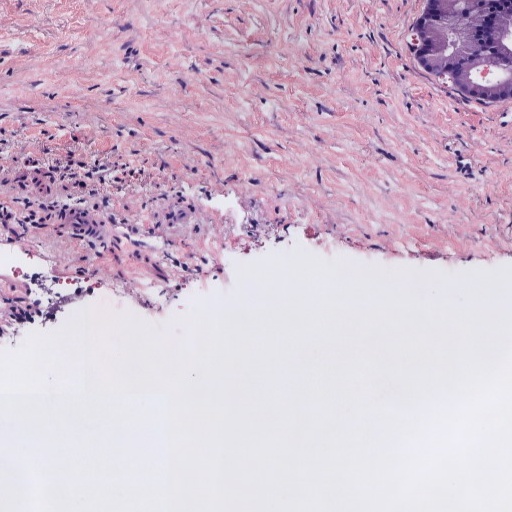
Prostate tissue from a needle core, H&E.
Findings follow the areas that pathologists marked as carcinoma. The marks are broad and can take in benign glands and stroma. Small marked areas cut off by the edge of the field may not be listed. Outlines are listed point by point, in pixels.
Adenocarcinoma, Gleason pattern 4 in about 5% of the tissue.
Cribriform pattern: absent.
Pattern 4:
438,0 423,42 423,71 463,108 511,104 511,0